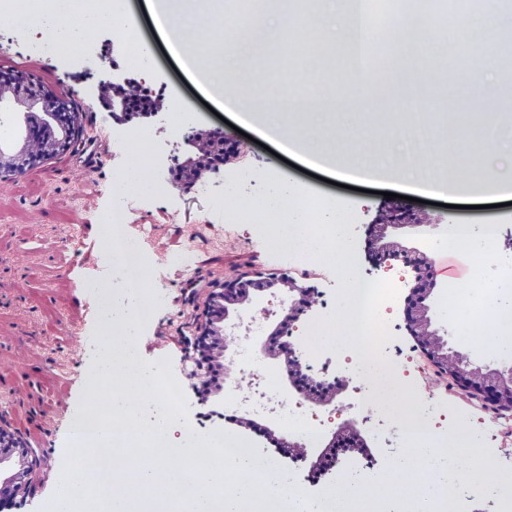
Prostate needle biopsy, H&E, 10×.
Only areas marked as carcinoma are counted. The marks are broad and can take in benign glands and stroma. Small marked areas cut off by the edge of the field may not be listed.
Benign prostatic tissue; no carcinoma.